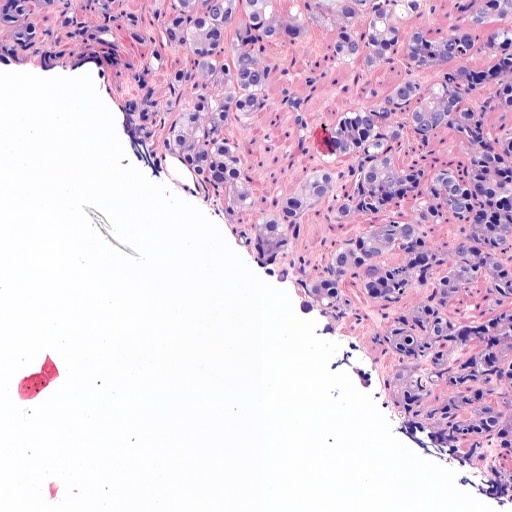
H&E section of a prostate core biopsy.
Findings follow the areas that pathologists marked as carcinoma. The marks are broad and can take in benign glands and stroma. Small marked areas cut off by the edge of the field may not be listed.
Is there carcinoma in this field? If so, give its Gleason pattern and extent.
Yes: prostatic adenocarcinoma, Gleason pattern 5.
Pattern 5 in about 45% of the tissue.